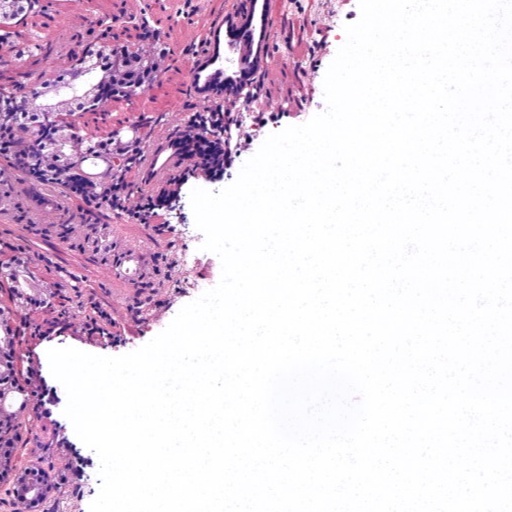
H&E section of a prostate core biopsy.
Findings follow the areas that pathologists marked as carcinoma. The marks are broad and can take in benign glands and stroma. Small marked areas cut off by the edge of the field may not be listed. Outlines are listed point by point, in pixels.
Prostatic adenocarcinoma, Gleason pattern 4 in about 35% of the tissue.
No cribriform glands.
Pattern 4:
0,238 0,511 42,511 57,492 56,470 30,444 40,397 27,378 15,321 47,309 59,290
0,0 0,154 106,202 128,182 156,114 143,111 104,132 81,130 74,117 93,103 130,99 158,80 170,64 173,42 168,36 137,44 97,37 41,75 32,67 47,52 48,36 21,24 93,0